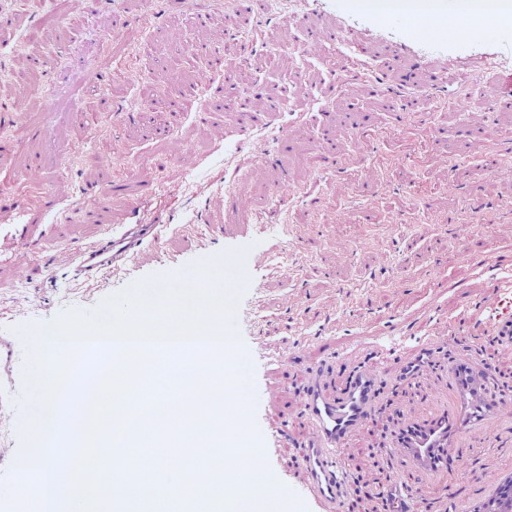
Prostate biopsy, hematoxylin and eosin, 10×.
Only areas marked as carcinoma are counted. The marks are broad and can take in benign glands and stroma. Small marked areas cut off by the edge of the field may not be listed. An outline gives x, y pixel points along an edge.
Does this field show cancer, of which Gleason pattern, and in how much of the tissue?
No carcinoma. Benign prostate.